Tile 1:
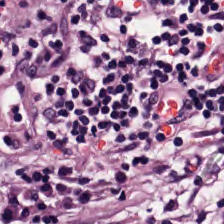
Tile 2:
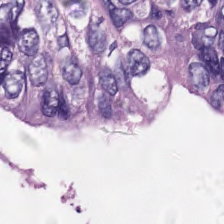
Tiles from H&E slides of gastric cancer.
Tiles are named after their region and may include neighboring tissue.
Tile 1: lymphocyte aggregate.
Tile 2: tumor epithelium.